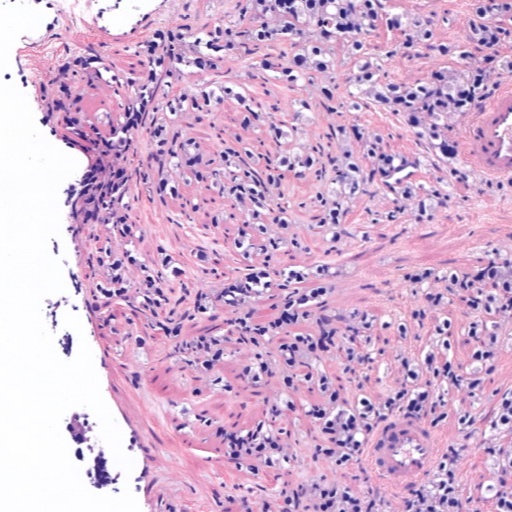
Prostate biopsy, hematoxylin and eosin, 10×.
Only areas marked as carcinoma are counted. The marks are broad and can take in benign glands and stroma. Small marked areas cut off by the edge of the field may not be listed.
Adenocarcinoma, Gleason pattern 5 in under 5% of the tissue.